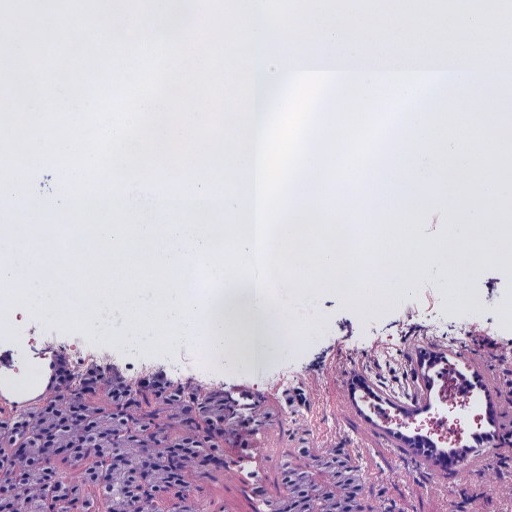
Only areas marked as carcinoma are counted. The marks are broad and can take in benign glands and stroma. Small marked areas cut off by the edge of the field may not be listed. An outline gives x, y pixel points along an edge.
H&E section of a prostate core biopsy.
Prostatic adenocarcinoma, Gleason pattern 5 in about 55% of the tissue.
Pattern 5:
(0, 398) (0, 511) (424, 511) (382, 445) (283, 436) (260, 393) (75, 365)